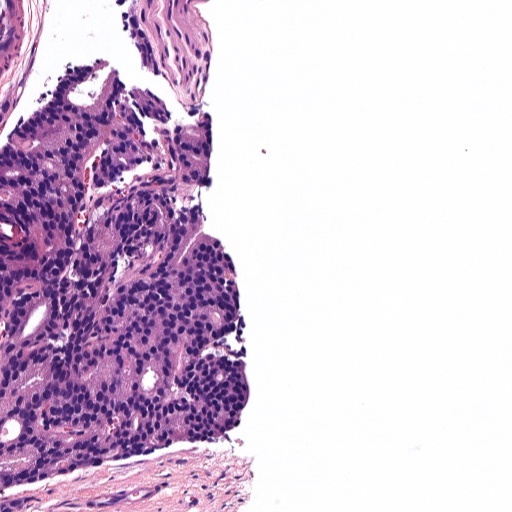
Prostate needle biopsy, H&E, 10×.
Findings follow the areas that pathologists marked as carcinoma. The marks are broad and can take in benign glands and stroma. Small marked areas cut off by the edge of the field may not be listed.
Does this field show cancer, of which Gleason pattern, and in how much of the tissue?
Yes: adenocarcinoma, Gleason pattern 4.
Pattern 4 in about 75% of the tissue.
There is a cribriform component.